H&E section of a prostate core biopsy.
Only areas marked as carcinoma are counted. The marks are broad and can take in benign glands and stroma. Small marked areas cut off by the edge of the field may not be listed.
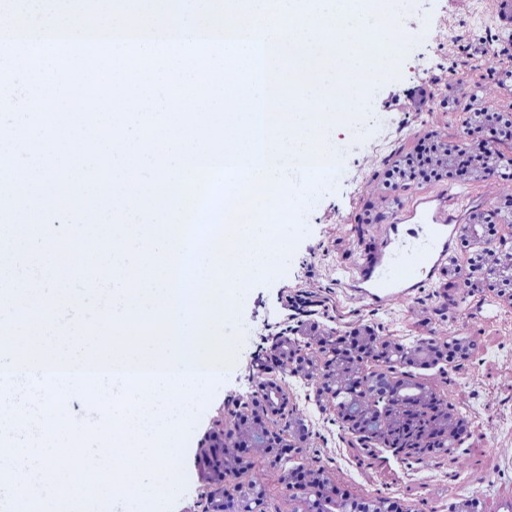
Adenocarcinoma, Gleason pattern 4 in nearly all of the tissue.